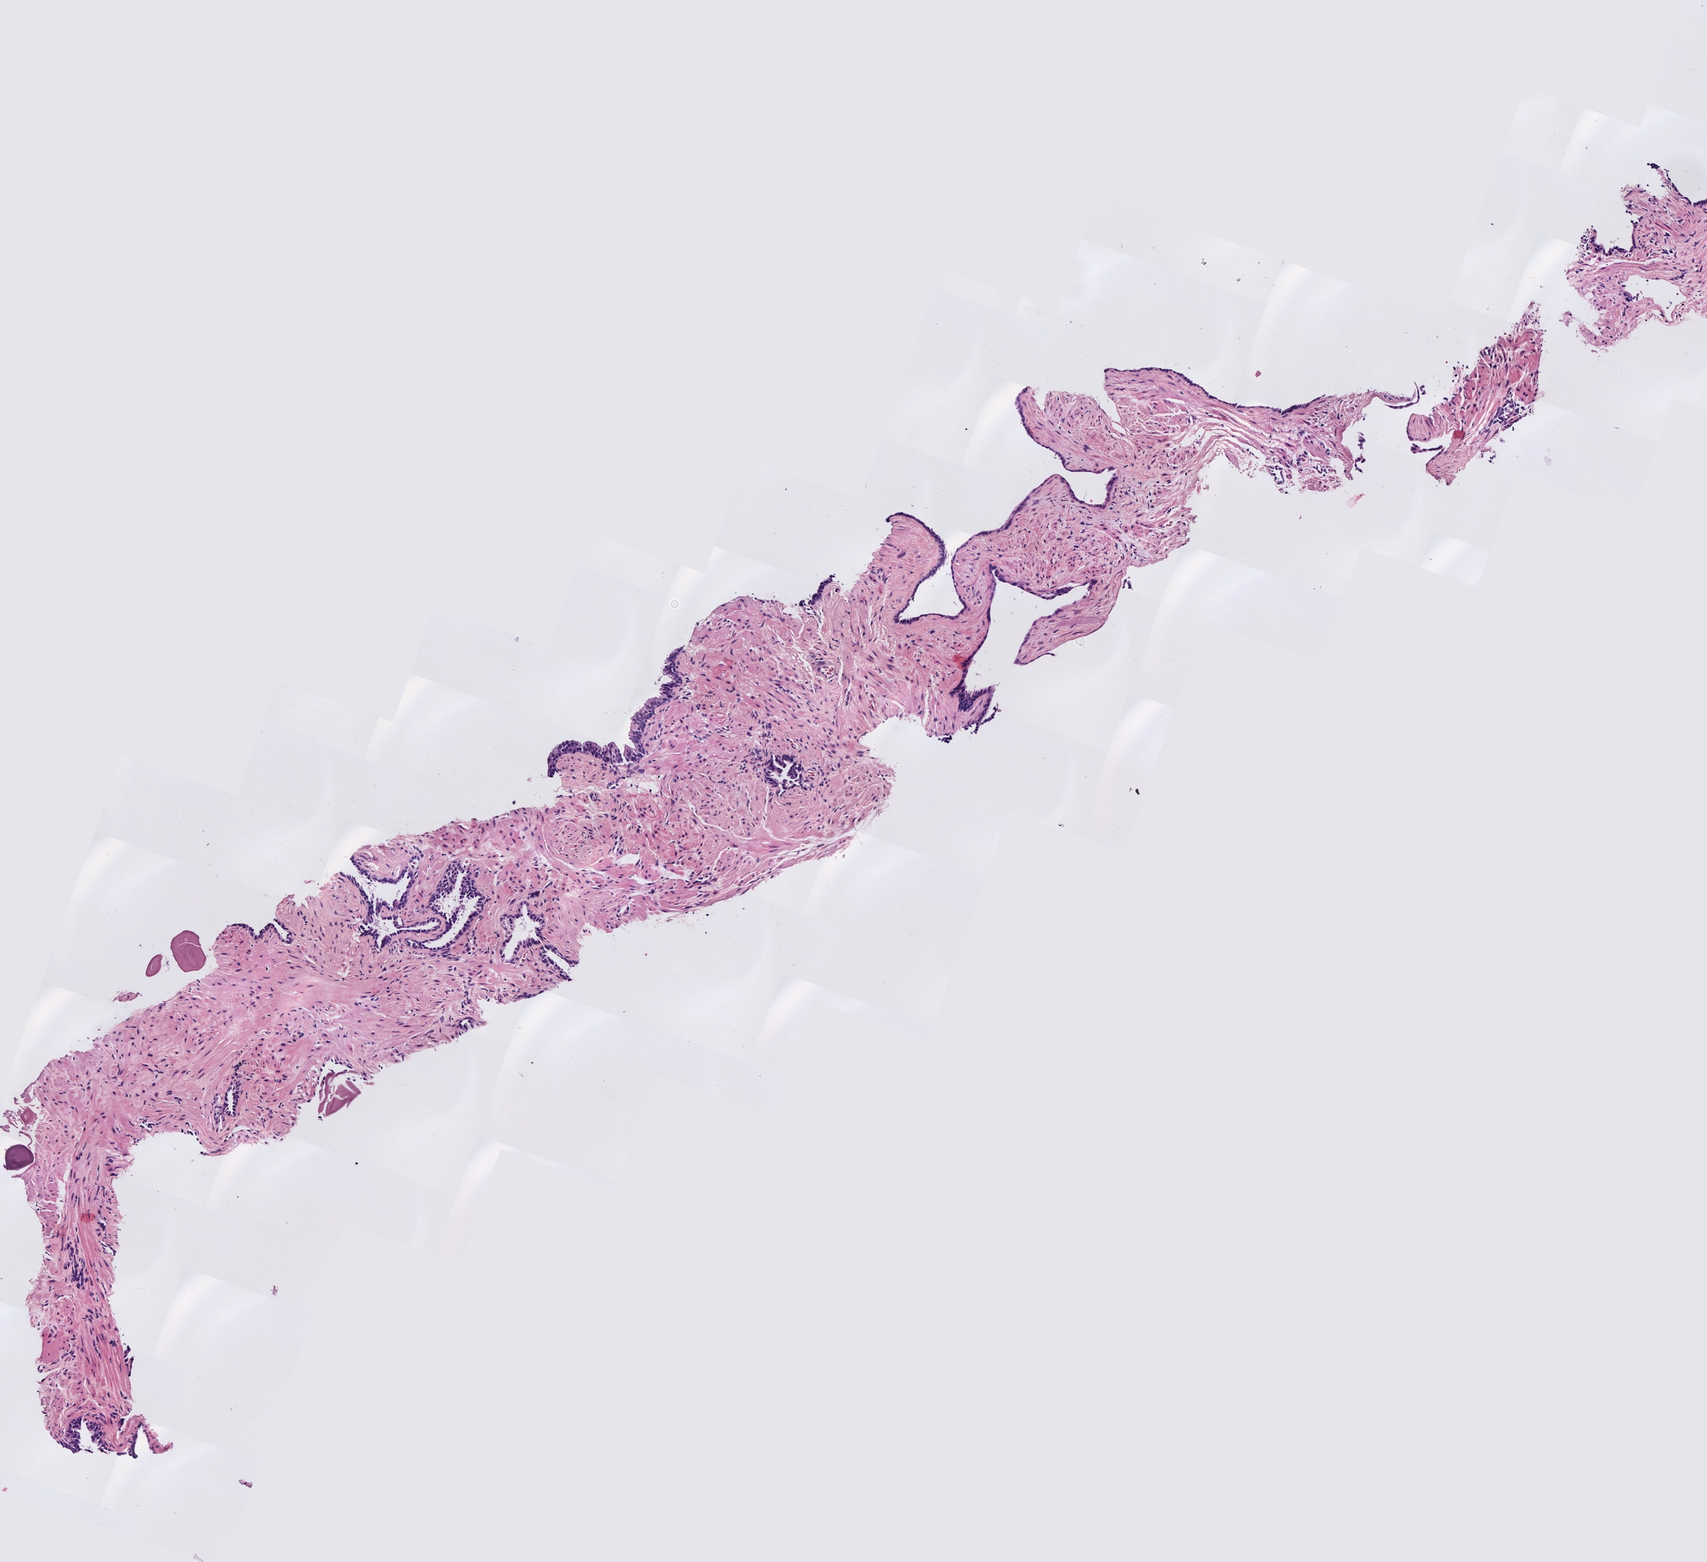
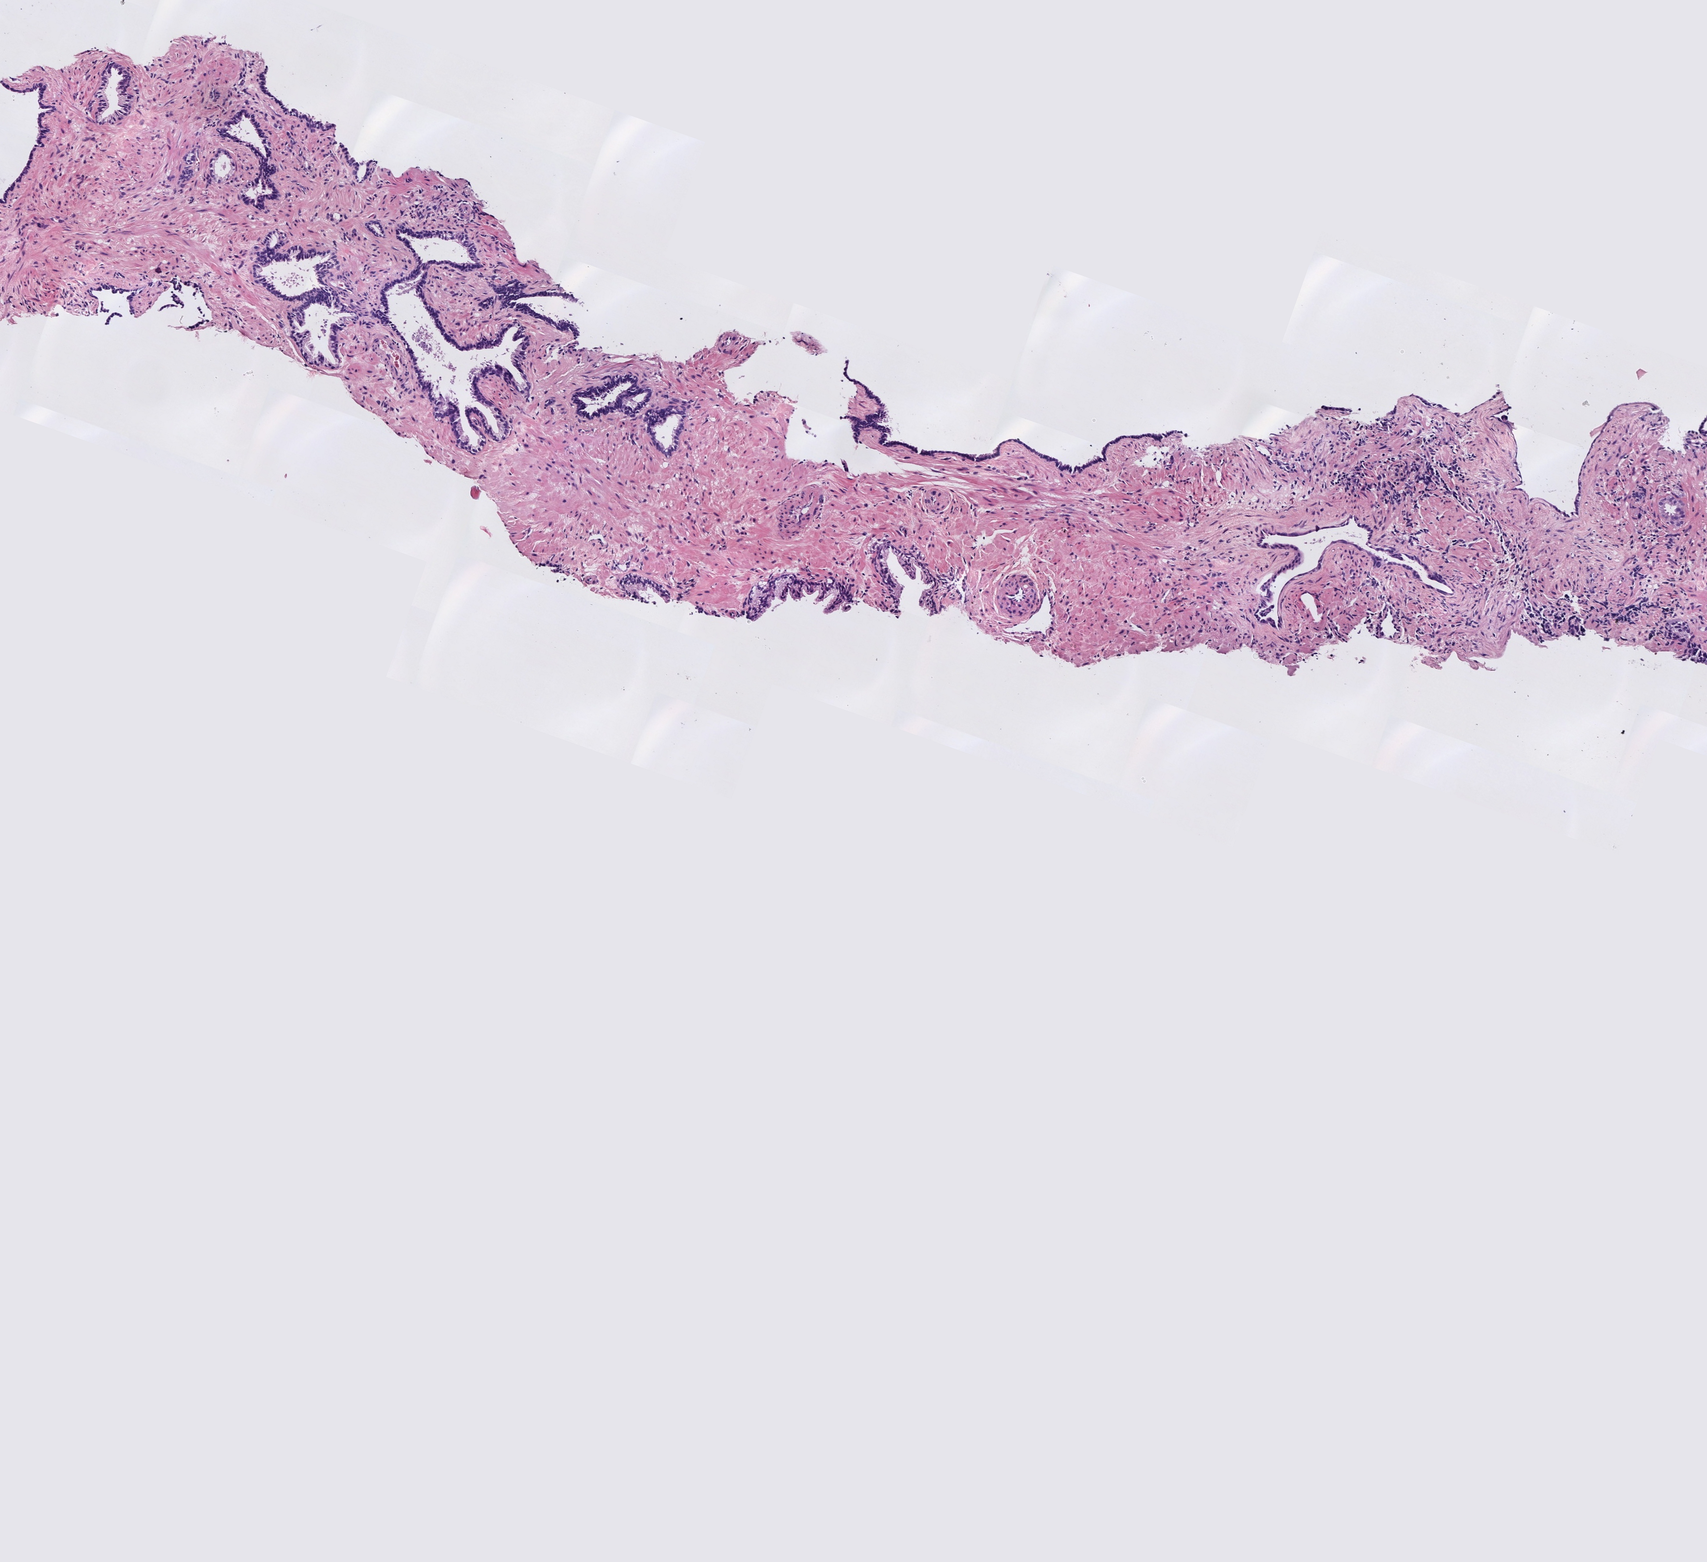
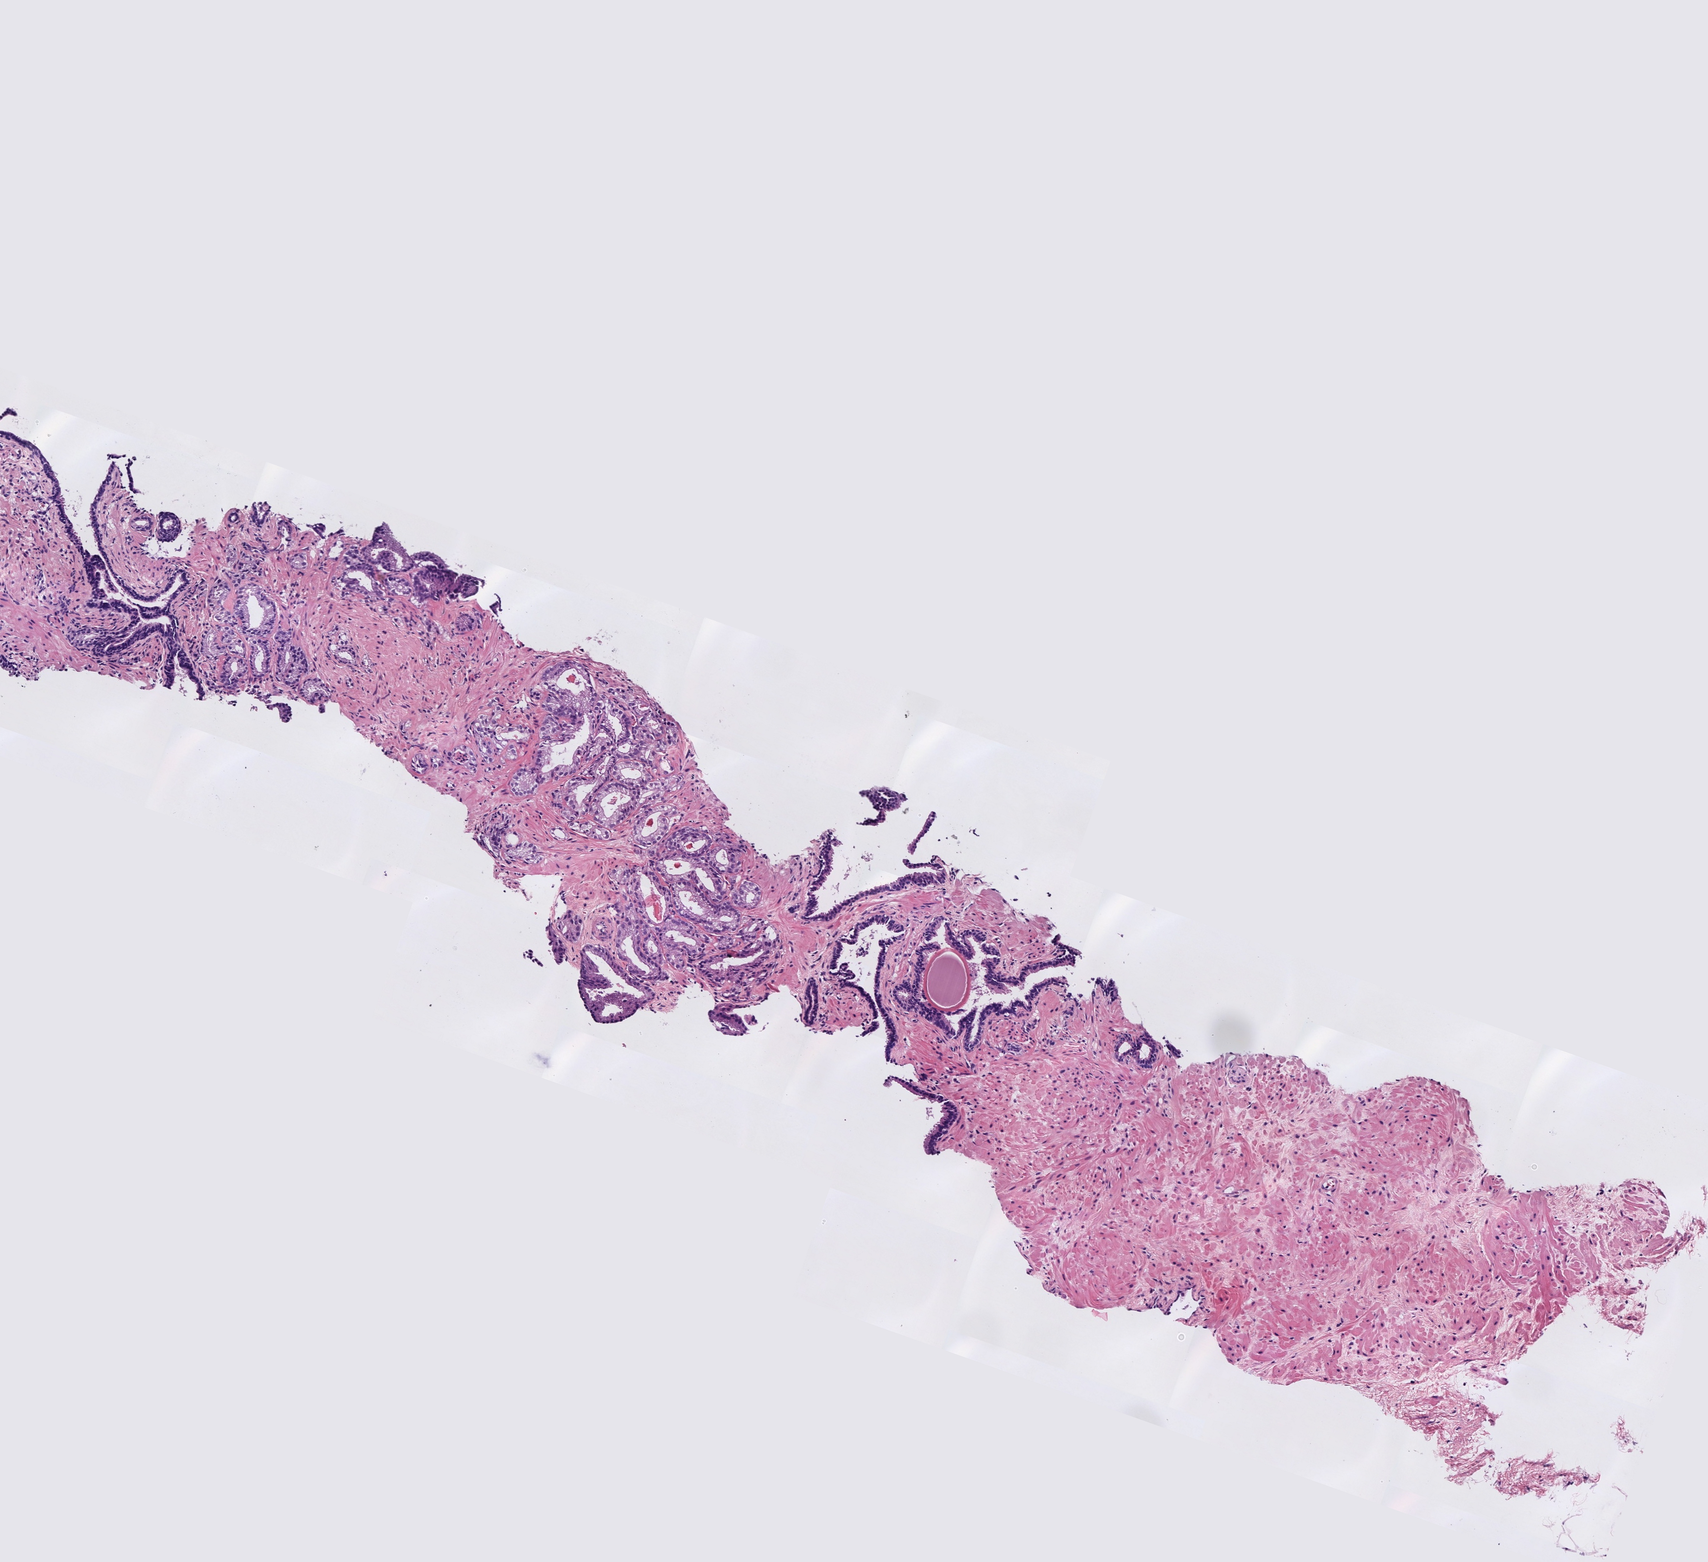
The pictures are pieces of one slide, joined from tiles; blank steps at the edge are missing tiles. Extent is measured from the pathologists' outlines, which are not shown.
Prostate needle biopsy, H&E, low power.
Adenocarcinoma. The tumor in these pieces is Gleason pattern 3 and involves about 5% of the tissue.
The biopsy was reported as Gleason score 3+4=7, grade group 2.